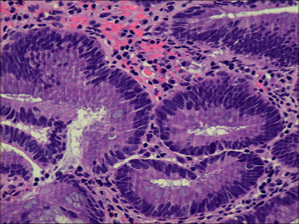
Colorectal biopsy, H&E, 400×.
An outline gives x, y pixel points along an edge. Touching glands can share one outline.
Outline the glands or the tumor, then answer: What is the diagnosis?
Epithelium:
0,52 0,142 42,167 61,157 65,126 77,110 100,109 107,114 83,131 81,163 104,172 137,151 151,112 147,93 120,69 111,72 83,34 62,37 45,27
0,151 0,189 24,185 31,178 31,166 24,158 14,152
103,212 78,180 59,172 35,197 1,203 0,223 101,223
263,168 254,154 235,151 204,158 190,170 152,159 131,160 116,171 113,182 143,214 173,217 213,210 246,192
279,113 251,96 243,78 223,77 196,83 189,91 164,100 155,111 160,137 172,150 197,155 224,146 242,148 271,138 282,128
175,15 173,35 276,57 284,66 298,64 298,0 215,0
298,186 289,189 284,197 271,198 254,211 225,223 298,223
289,134 284,139 274,144 272,152 280,160 293,166 298,166 298,134
Low-grade dysplasia (intraepithelial neoplasia).